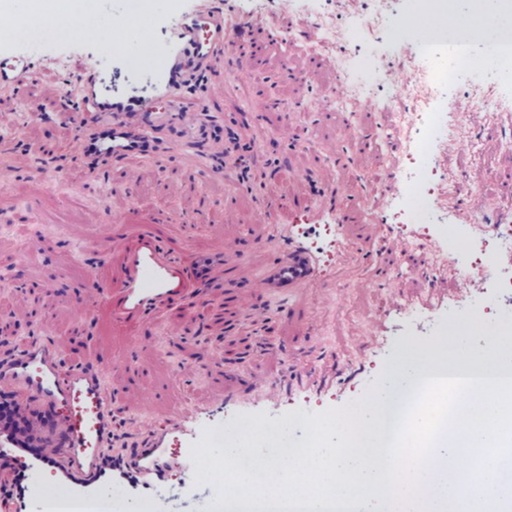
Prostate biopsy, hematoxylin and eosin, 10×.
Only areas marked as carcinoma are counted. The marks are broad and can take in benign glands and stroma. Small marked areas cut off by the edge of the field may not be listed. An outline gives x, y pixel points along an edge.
Benign prostatic tissue; no carcinoma.